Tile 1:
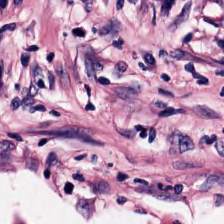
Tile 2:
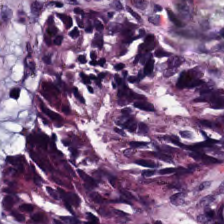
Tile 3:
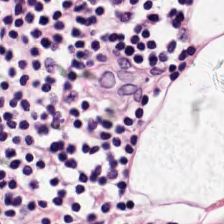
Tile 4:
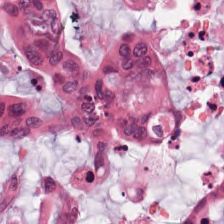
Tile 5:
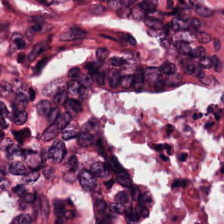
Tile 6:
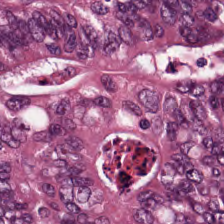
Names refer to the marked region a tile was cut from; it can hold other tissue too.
Gastric cancer specimens, H&E, small tiles scanned at 20×.
Tile 1: stroma.
Tile 2: tumor epithelium.
Tile 3: lymphocyte aggregate.
Tile 4: tumor epithelium.
Tile 5: tumor epithelium.
Tile 6: tumor epithelium.